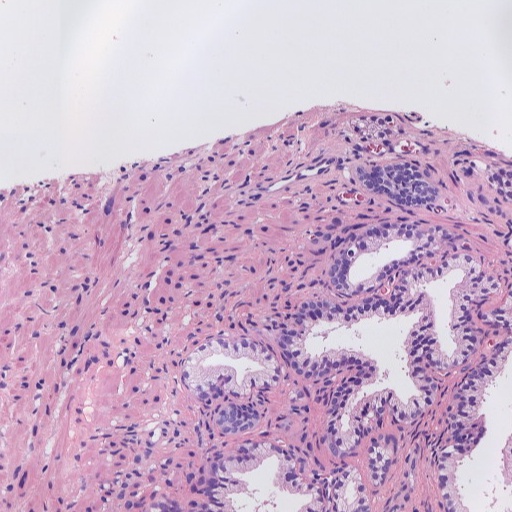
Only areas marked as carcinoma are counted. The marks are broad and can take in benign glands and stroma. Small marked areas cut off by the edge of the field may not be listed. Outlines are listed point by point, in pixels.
Prostate tissue from a needle core, H&E.
No carcinoma. Benign prostate.